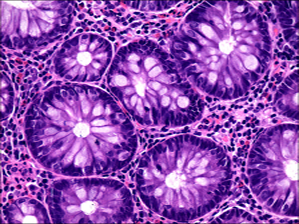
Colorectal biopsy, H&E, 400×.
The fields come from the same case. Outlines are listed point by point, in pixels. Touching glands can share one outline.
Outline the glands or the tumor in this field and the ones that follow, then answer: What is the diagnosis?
Glands in the picture above:
0,43 9,48 47,44 69,29 75,14 74,0 0,0
0,74 0,118 3,118 12,109 13,91 8,80
4,210 8,223 49,223 44,207 31,198 19,198
33,101 25,114 26,142 47,169 66,175 108,173 130,160 136,145 132,124 104,91 67,83
46,189 53,223 120,223 132,215 128,189 116,180 60,179
54,53 55,71 76,81 98,80 110,59 111,47 103,38 83,32 64,42
249,3 202,0 171,38 169,53 146,39 122,47 108,73 111,92 140,123 173,126 202,115 197,88 220,99 246,94 266,70 271,42 267,24
121,0 139,10 161,10 174,5 179,0
184,134 143,153 136,178 138,193 149,208 187,222 229,195 230,160 220,147
211,223 261,223 261,222 255,215 250,214 242,209 234,207 215,218
269,127 258,137 248,158 252,192 268,210 298,215 298,125
271,0 286,40 291,48 298,52 298,0
298,70 295,70 279,86 271,104 277,108 279,114 284,114 292,119 298,119
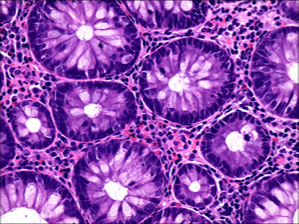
Glands in the picture above:
16,0 0,0 0,22 1,23 5,23 12,18 15,12
0,116 0,167 2,167 13,156 15,145 8,125
0,176 2,223 84,223 61,182 31,171
20,102 7,114 17,137 31,148 45,147 52,141 54,135 49,112 38,102 31,100
35,0 27,42 50,73 108,77 133,64 140,42 116,0
50,92 57,127 75,140 89,141 118,134 125,123 135,119 133,96 119,83 67,82 56,85
148,147 114,139 97,144 78,160 74,188 90,223 137,223 157,205 166,190 160,160
121,0 142,25 151,28 192,27 204,20 209,6 206,0
210,41 183,38 146,57 139,92 154,112 190,124 221,109 233,89 233,62
144,223 210,223 205,218 198,215 191,210 177,207 166,208 158,211 146,219
185,164 176,175 175,195 179,200 190,205 203,206 215,195 215,184 202,167
239,110 210,127 202,138 201,150 206,159 228,176 250,174 269,150 267,132 253,116
298,174 280,173 257,189 251,198 250,207 244,213 244,223 292,223 293,212 298,206
280,27 266,33 256,45 250,75 255,94 266,110 298,118 298,27
276,0 275,7 281,11 284,17 288,17 295,21 298,21 298,0
Low-grade dysplasia (intraepithelial neoplasia).